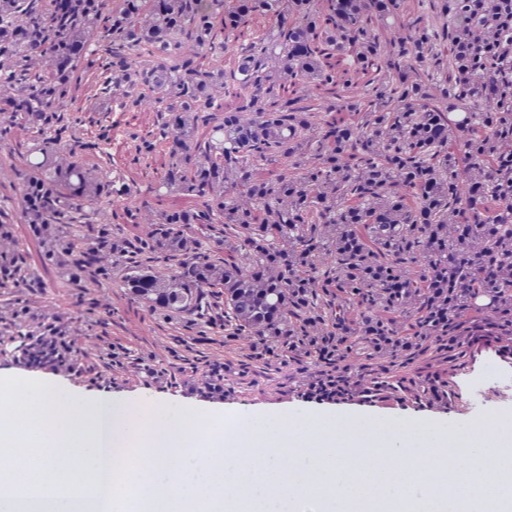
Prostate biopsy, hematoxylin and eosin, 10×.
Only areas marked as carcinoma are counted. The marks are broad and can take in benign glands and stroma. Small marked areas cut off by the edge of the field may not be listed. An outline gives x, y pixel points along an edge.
Prostatic adenocarcinoma, Gleason pattern 5 in nearly all of the tissue.
Pattern 5:
0,0 0,368 174,359 398,404 511,359 511,0